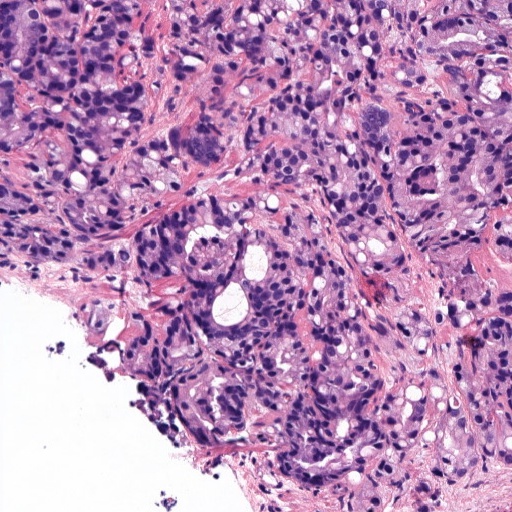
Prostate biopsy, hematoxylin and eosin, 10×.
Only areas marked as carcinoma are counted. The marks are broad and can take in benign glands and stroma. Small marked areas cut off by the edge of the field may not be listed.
Diagnosis: prostatic adenocarcinoma
Gleason pattern 4: about 10% of the tissue
Cribriform pattern: absent.